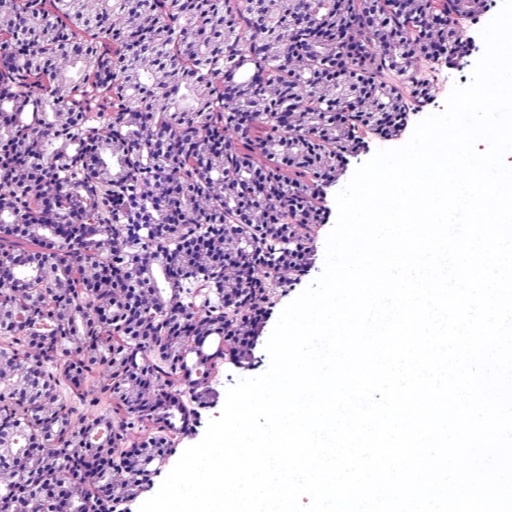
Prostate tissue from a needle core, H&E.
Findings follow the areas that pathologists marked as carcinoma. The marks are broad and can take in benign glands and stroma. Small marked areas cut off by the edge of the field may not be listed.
Prostatic adenocarcinoma, Gleason pattern 4 in nearly all of the tissue.